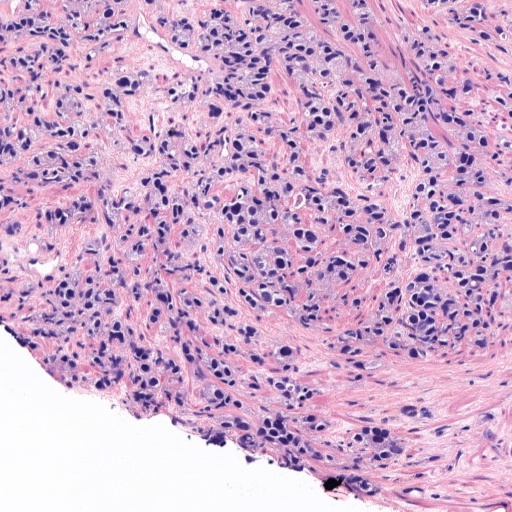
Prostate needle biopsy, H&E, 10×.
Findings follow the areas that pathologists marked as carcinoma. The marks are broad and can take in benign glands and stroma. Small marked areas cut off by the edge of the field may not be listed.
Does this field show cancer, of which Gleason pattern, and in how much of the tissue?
Yes: prostatic adenocarcinoma, Gleason pattern 5.
Pattern 5 in about 85% of the tissue.